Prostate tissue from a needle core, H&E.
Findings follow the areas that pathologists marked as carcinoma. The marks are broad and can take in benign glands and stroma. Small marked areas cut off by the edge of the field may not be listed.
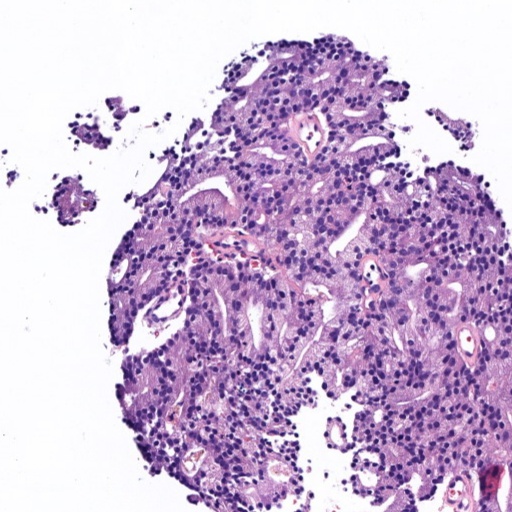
Prostatic adenocarcinoma, Gleason pattern 4 in about 80% of the tissue.
Cribriform glands are present.